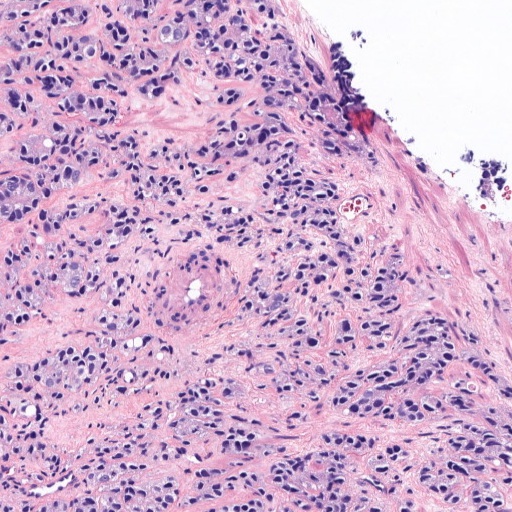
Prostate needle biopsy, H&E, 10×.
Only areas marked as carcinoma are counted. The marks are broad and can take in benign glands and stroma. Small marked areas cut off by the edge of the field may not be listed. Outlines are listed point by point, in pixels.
Adenocarcinoma, Gleason pattern 5 in about 70% of the tissue.
Pattern 5:
511,382 394,235 336,213 290,116 210,140 114,123 99,164 128,191 92,247 0,252 0,511 511,511
0,144 40,122 102,64 114,22 144,36 178,0 0,0